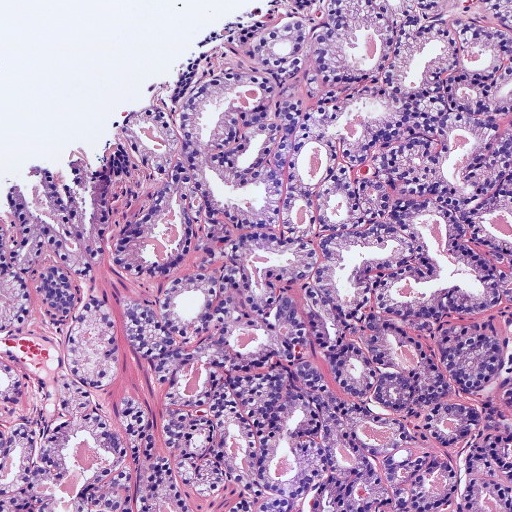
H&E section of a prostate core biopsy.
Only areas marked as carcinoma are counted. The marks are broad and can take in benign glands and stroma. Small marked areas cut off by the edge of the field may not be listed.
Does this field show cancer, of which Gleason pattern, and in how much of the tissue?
Yes: adenocarcinoma of the prostate, Gleason pattern 3.
Pattern 3 in nearly all of the tissue.